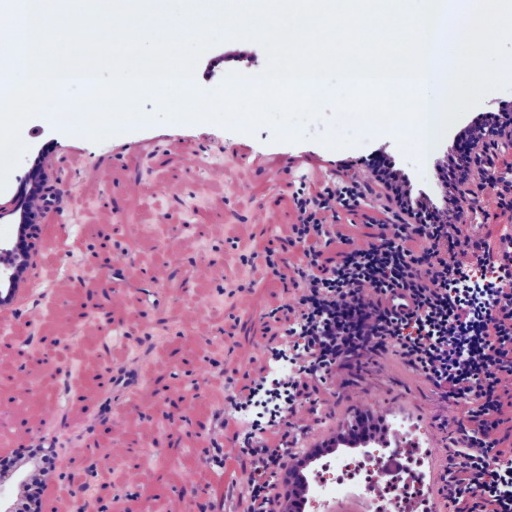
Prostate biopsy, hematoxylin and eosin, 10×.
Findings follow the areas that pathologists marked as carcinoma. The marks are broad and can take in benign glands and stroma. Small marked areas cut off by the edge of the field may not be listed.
Benign prostatic tissue; no carcinoma.